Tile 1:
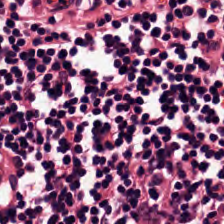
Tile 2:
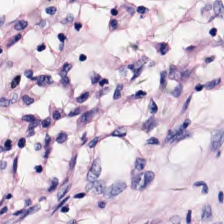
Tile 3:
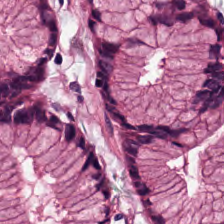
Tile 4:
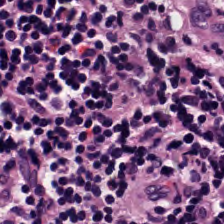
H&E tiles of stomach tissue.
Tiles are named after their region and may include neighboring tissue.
Tile 1: lymphocyte aggregate.
Tile 2: stroma.
Tile 3: normal mucosa.
Tile 4: lymphocyte aggregate.